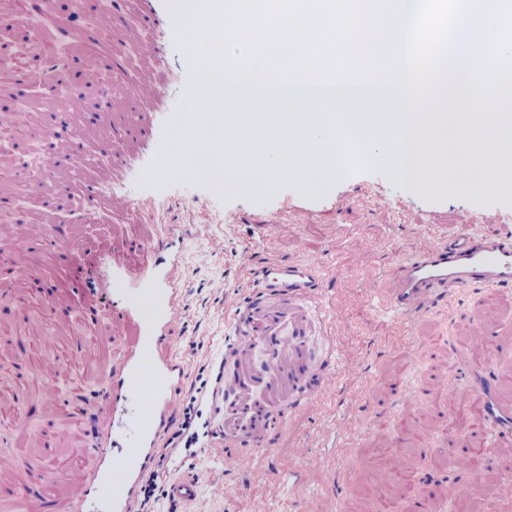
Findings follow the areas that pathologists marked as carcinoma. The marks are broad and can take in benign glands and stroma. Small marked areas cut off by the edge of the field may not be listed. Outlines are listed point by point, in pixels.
Prostate needle biopsy, H&E, 10×.
Benign prostatic tissue; no carcinoma.